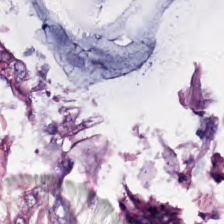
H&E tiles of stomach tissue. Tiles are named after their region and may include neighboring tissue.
Mucus.
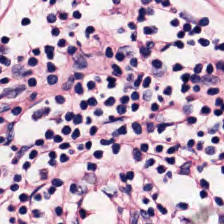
Lymphocyte aggregate.
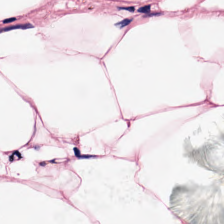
Adipose tissue.
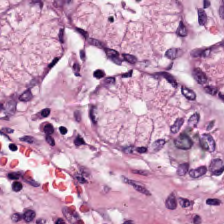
Normal mucosa.
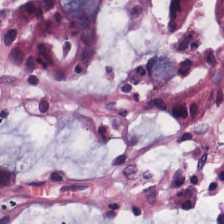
Mucus.
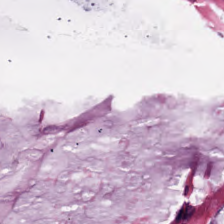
Mucus.